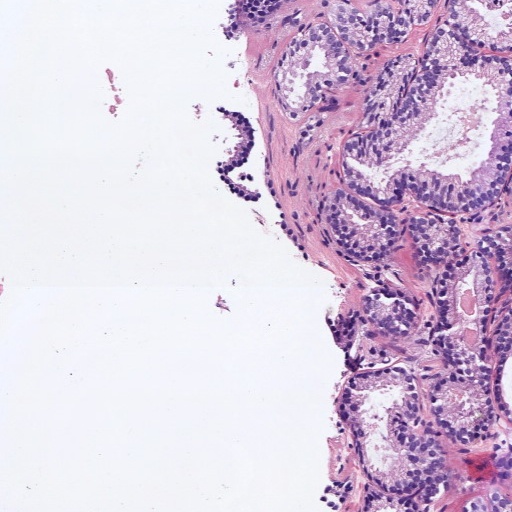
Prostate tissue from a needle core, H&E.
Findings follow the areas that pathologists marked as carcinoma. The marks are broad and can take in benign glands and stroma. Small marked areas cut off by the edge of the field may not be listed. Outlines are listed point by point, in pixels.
Diagnosis: adenocarcinoma of the prostate
Gleason pattern 3: nearly all of the tissue
Pattern 3:
(225, 0) (254, 110) (213, 108) (233, 143) (212, 169) (331, 276) (323, 511) (511, 511) (511, 0)